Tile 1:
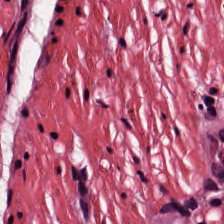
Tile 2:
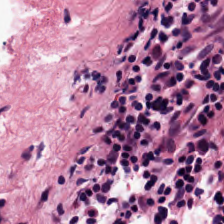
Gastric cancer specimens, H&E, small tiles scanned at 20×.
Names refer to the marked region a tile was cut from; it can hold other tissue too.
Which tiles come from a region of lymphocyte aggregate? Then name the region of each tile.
Tile 2.
Tile 1: muscle.
Tile 2: lymphocyte aggregate.